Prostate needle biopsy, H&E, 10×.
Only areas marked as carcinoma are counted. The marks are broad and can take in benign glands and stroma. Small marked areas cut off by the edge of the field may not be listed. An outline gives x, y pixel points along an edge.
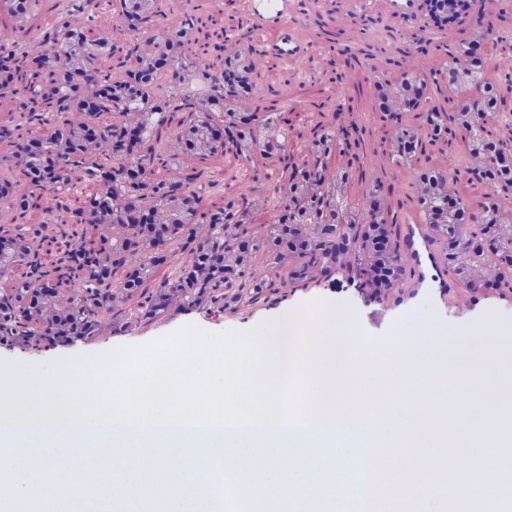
Diagnosis: prostatic adenocarcinoma
Gleason pattern 5: about 85% of the tissue
Pattern 5:
0,0 0,342 235,320 325,277 391,306 404,211 467,304 511,293 509,64 399,68 289,29 210,60 162,26 206,0